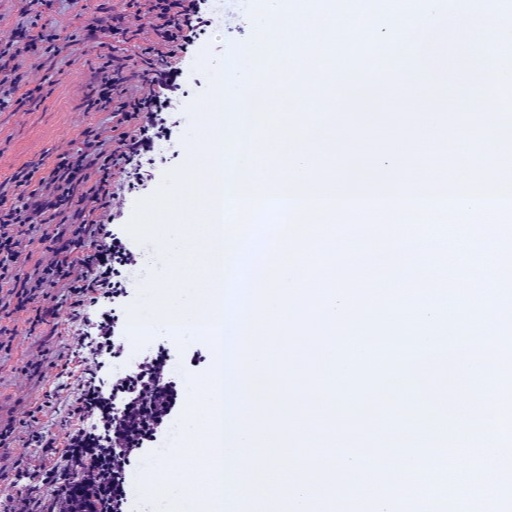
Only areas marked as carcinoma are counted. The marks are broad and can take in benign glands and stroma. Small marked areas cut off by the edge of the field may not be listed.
Prostate tissue from a needle core, H&E.
Adenocarcinoma of the prostate, Gleason pattern 5 in about 20% of the tissue.